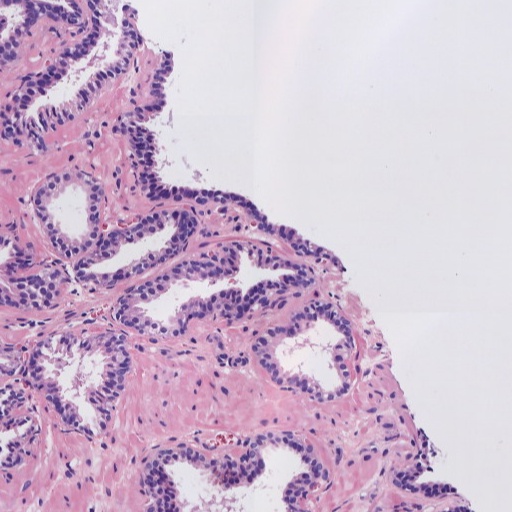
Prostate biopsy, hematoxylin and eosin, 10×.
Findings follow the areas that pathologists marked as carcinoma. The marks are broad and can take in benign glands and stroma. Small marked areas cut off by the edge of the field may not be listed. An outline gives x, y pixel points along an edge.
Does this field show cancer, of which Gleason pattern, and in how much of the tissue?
Benign prostatic tissue; no carcinoma.